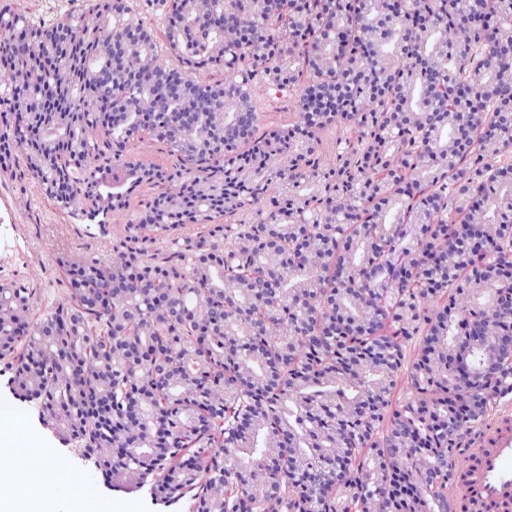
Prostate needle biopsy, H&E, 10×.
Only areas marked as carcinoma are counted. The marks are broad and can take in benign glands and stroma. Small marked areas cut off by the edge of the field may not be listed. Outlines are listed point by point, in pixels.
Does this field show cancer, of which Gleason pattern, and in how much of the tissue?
Yes: adenocarcinoma, Gleason pattern 4.
Pattern 4 in nearly all of the tissue.
Pattern 4:
6,34 0,379 159,511 455,511 456,453 511,392 511,0 132,0